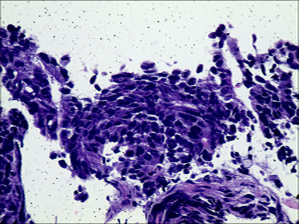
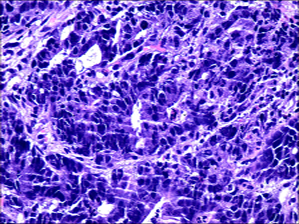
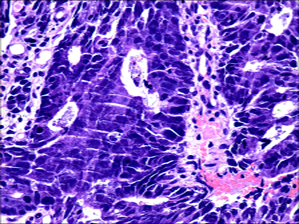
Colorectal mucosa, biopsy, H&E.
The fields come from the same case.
The findings are those of adenocarcinoma.